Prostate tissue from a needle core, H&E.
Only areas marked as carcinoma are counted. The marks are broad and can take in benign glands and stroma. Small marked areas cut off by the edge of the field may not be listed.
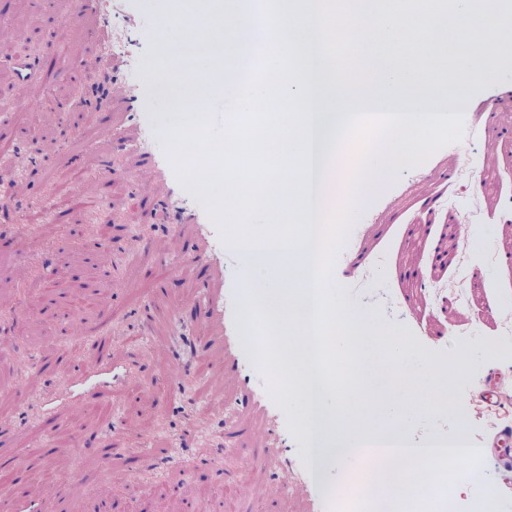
Benign prostatic tissue; no carcinoma.